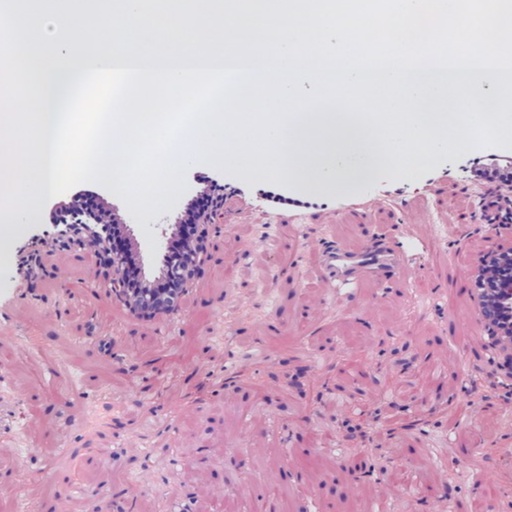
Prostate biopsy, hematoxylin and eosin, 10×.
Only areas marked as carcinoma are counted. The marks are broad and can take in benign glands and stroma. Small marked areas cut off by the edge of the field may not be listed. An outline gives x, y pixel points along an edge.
No carcinoma. Benign prostate.